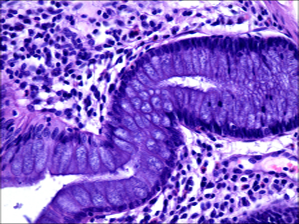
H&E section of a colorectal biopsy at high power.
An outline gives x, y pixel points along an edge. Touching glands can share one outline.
Crypts:
298,46 284,37 208,36 149,49 121,70 98,134 39,125 21,136 3,117 0,86 0,187 30,185 46,171 95,176 129,167 127,179 64,185 34,223 90,223 147,203 175,166 181,125 243,141 298,127
298,208 287,208 283,213 267,210 263,213 240,216 235,223 298,223
This is normal colorectal mucosa.